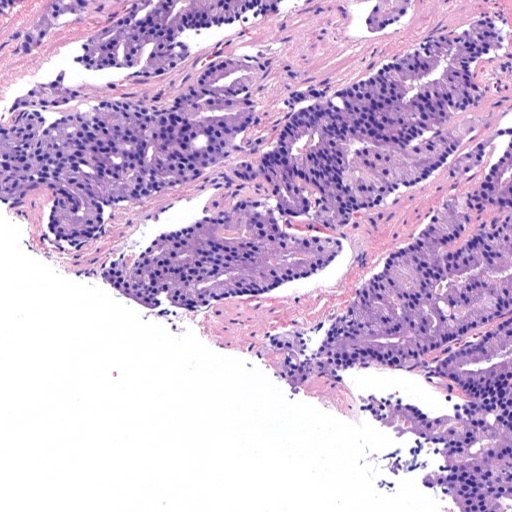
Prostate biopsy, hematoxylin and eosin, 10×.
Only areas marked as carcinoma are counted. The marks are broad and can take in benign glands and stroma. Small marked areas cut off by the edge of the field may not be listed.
Diagnosis: adenocarcinoma of the prostate
Gleason pattern 4: about 60% of the tissue